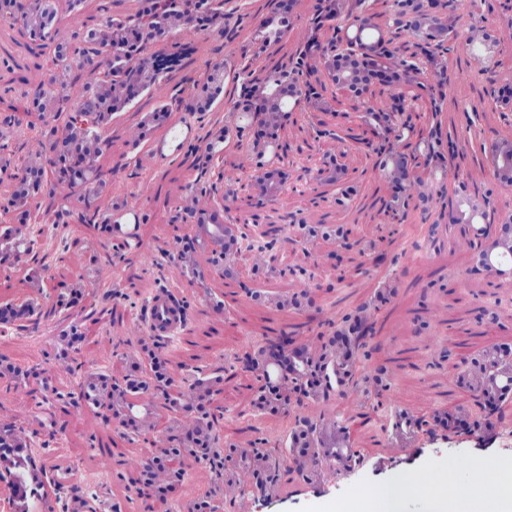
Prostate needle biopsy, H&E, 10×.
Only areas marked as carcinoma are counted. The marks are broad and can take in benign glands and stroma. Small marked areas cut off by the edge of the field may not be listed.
Adenocarcinoma, Gleason pattern 4 in nearly all of the tissue.
No cribriform glands.